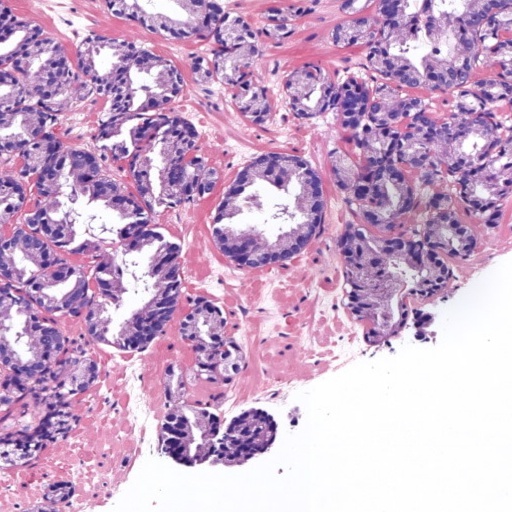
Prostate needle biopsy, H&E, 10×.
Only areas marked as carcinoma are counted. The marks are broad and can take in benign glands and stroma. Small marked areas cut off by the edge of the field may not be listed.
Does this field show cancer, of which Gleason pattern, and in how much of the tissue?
Yes: adenocarcinoma, Gleason patterns 3 and 4.
Pattern 3 in about 45% and pattern 4 in about 10% of the tissue.